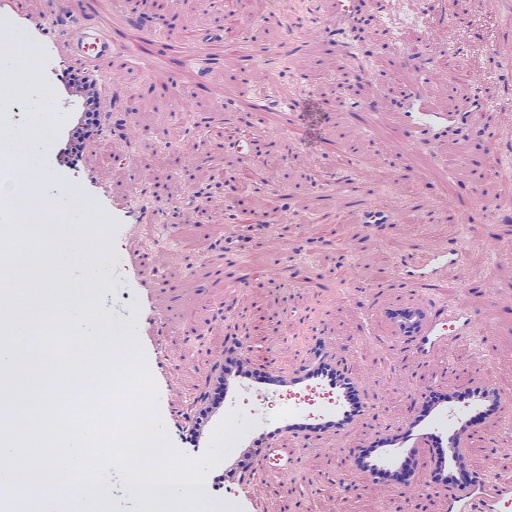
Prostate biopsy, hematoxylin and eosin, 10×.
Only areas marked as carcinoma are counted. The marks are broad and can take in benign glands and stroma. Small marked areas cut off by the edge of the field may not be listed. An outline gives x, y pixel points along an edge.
No carcinoma. Benign prostate.